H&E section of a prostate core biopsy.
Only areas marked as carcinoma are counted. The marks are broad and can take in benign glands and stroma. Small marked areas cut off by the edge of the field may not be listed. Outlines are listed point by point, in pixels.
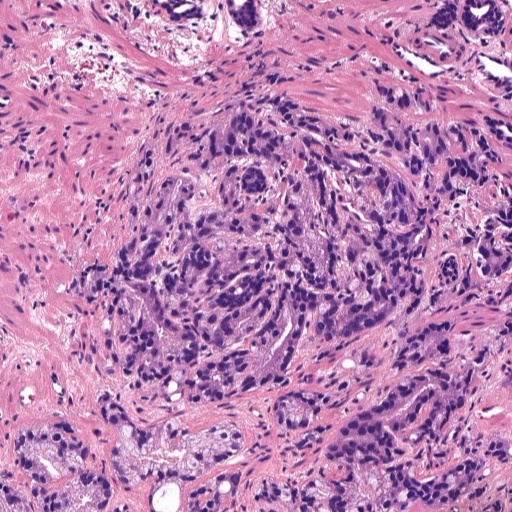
Prostatic adenocarcinoma, Gleason pattern 4 in about 75% of the tissue.
Pattern 4:
0,333 0,511 511,511 511,112 464,82 170,102 62,290